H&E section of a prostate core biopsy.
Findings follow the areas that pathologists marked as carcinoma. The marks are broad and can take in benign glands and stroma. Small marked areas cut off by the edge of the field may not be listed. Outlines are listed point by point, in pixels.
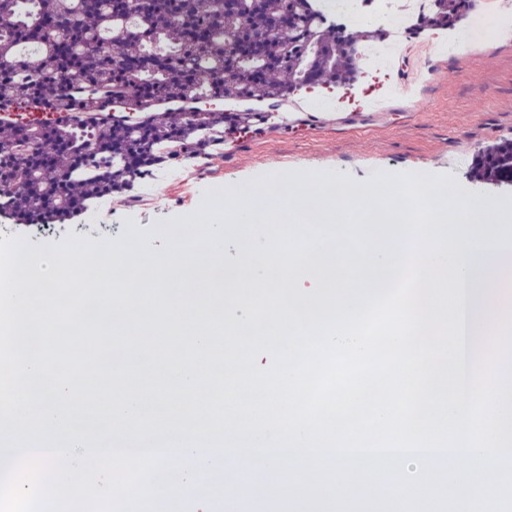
Prostatic adenocarcinoma, Gleason pattern 4 in about 65% of the tissue.
There is a cribriform component.
Pattern 4:
0,235 119,215 229,157 272,109 349,98 334,29 305,0 0,0
511,139 479,149 472,156 465,176 468,183 477,185 492,181 498,185 511,186